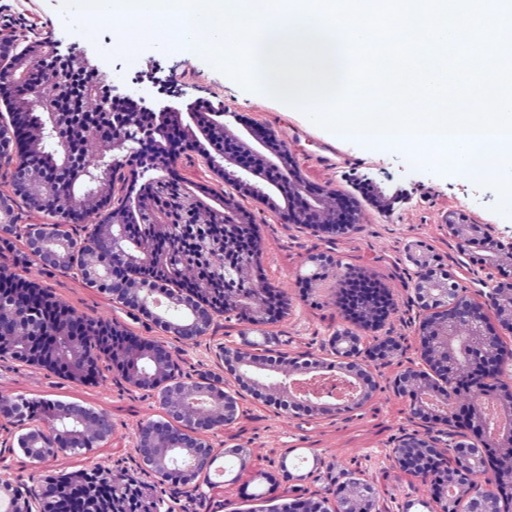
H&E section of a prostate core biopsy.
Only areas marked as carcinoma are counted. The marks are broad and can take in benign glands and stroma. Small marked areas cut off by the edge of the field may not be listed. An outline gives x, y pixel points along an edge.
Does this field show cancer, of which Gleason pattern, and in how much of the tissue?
Yes: prostatic adenocarcinoma, Gleason pattern 3.
Pattern 3 in about 35% of the tissue.
Pattern 3:
(0, 376) (0, 511) (47, 511) (42, 478) (61, 453) (82, 461) (129, 455) (148, 476) (223, 506) (285, 495) (324, 471) (318, 443) (329, 428) (367, 411) (384, 381) (366, 374) (349, 330) (236, 331) (122, 265) (115, 303) (183, 357) (178, 385) (120, 408) (36, 377)
(430, 240) (407, 251) (400, 263) (424, 357) (408, 363) (395, 391) (408, 417) (472, 429) (500, 487) (478, 451) (464, 450) (448, 460) (429, 490) (383, 490) (365, 479) (342, 492) (342, 500) (351, 511) (500, 511) (501, 495) (504, 511) (511, 511) (511, 276) (470, 300) (456, 256)